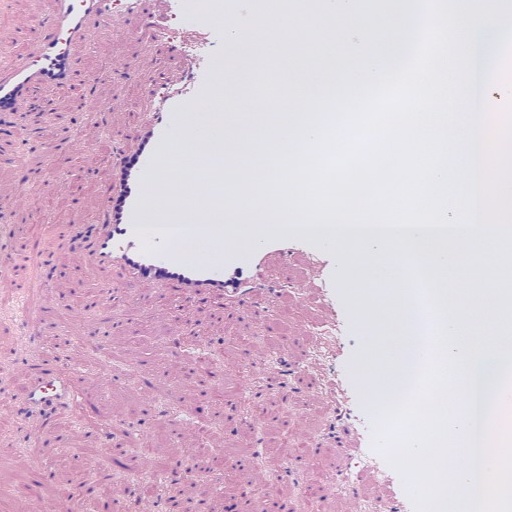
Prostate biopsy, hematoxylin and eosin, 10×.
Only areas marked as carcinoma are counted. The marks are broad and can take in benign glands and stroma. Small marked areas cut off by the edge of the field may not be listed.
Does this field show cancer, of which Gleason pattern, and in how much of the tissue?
Benign prostatic tissue; no carcinoma.